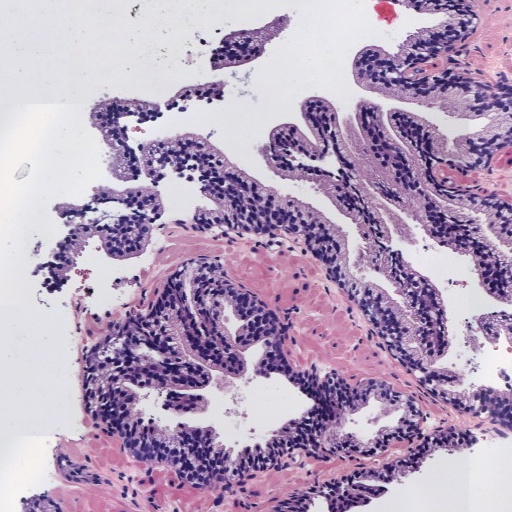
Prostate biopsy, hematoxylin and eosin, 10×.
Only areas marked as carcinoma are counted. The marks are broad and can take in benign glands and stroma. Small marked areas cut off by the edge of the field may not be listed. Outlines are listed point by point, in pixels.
Benign prostatic tissue; no carcinoma.